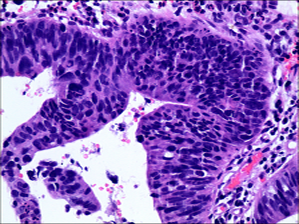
Colorectal biopsy, H&E, 400×.
Diagnosis: colorectal adenocarcinoma.